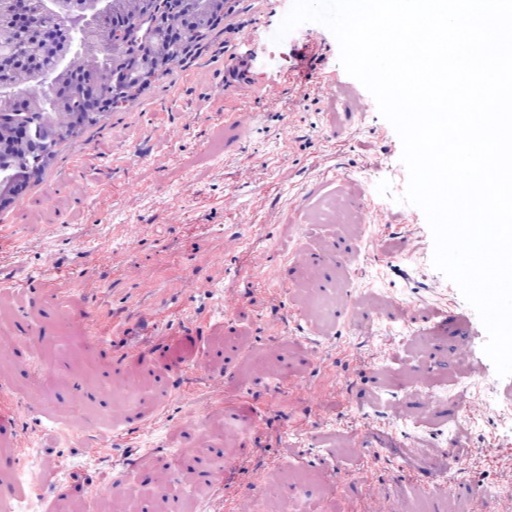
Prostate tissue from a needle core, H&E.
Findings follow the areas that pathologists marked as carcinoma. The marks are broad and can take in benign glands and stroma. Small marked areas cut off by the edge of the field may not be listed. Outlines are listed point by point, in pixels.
Adenocarcinoma, Gleason pattern 4 in about 15% of the tissue.
Cribriform pattern: absent.
Pattern 4:
0,217 94,161 129,111 265,27 283,0 0,0